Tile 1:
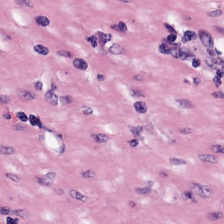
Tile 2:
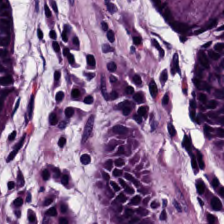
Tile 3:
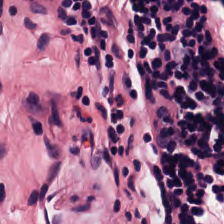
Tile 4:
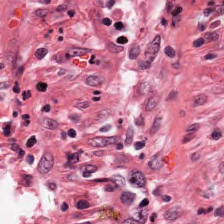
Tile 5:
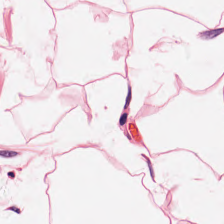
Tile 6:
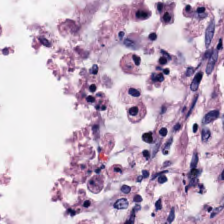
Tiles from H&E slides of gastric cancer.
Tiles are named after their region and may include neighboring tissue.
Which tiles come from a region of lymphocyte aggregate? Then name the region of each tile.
Tile 3.
Tile 1: muscle.
Tile 2: normal mucosa.
Tile 3: lymphocyte aggregate.
Tile 4: stroma.
Tile 5: adipose tissue.
Tile 6: debris.